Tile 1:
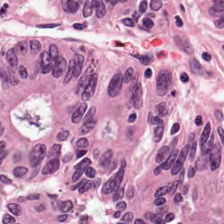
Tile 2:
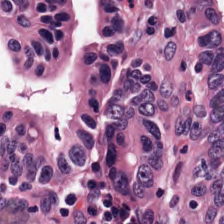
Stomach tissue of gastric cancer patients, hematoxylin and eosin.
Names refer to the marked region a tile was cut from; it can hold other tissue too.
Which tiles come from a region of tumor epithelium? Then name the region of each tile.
Tiles 1 and 2.
Tile 1: tumor epithelium.
Tile 2: tumor epithelium.